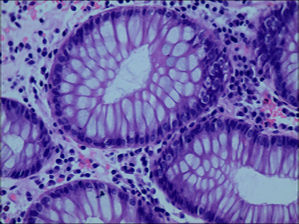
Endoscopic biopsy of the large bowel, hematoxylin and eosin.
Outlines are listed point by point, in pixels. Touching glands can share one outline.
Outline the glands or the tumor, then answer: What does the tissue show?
Crypts:
0,97 0,176 25,177 40,169 48,153 49,136 32,109
27,212 27,223 167,223 168,215 141,196 98,180 53,187
213,33 146,5 91,16 61,44 48,77 63,131 88,147 139,148 179,129 222,94
158,160 161,189 205,223 298,223 298,199 287,205 249,204 232,189 237,169 248,165 266,176 298,179 298,140 269,136 243,120 212,117
287,0 284,7 271,11 257,38 263,66 269,69 277,92 298,105 298,0
Normal mucosa.